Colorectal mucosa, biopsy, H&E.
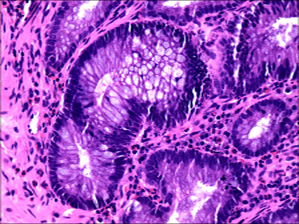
Diagnosis: low-grade intraepithelial neoplasia.